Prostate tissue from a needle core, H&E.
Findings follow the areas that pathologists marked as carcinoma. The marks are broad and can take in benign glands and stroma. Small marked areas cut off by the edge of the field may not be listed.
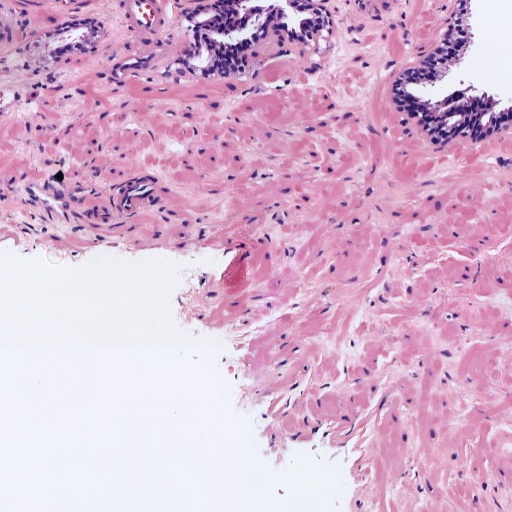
No carcinoma. Benign prostate.